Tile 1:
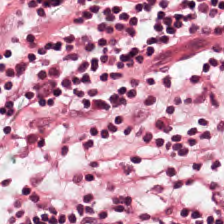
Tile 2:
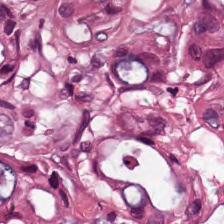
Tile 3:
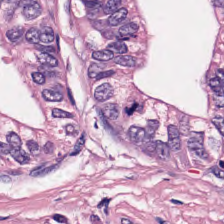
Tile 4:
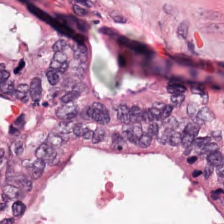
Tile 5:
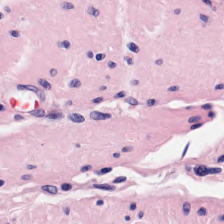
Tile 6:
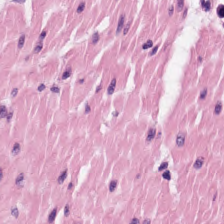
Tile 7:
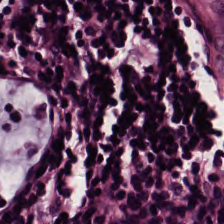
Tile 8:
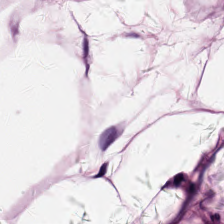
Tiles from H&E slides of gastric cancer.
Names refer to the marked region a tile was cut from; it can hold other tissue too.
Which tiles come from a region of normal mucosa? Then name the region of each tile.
None of them.
Tile 1: lymphocyte aggregate.
Tile 2: tumor epithelium.
Tile 3: tumor epithelium.
Tile 4: tumor epithelium.
Tile 5: muscle.
Tile 6: muscle.
Tile 7: lymphocyte aggregate.
Tile 8: adipose tissue.